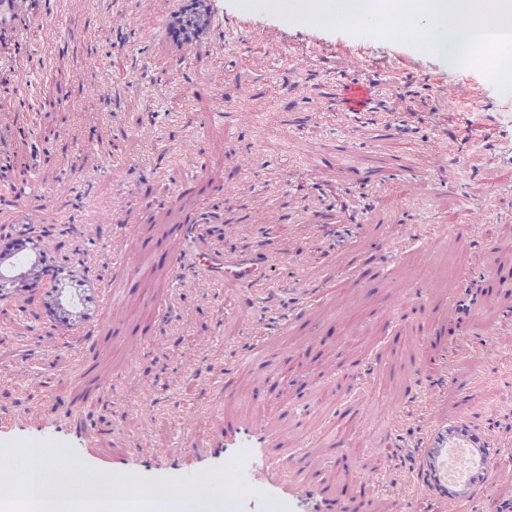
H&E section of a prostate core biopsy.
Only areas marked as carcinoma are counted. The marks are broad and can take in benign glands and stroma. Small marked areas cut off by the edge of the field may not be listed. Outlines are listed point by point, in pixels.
Adenocarcinoma, Gleason pattern 3 in under 5% of the tissue.
Pattern 3:
(0, 235) (0, 299) (42, 295) (44, 316) (59, 332) (92, 329) (106, 318) (108, 296) (49, 254) (40, 242) (18, 231)